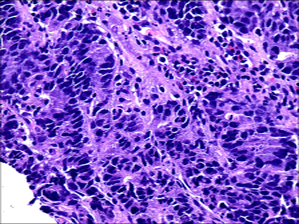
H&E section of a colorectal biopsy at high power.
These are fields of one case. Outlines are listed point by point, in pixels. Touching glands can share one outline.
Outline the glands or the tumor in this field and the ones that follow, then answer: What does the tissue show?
Tumor in the picture above:
(0, 0) (0, 161) (27, 175) (31, 201) (59, 223) (113, 223) (113, 205) (91, 185) (89, 157) (78, 150) (87, 139) (79, 132) (83, 120) (77, 108) (80, 100) (91, 103) (91, 126) (98, 136) (110, 124) (139, 129) (138, 112) (104, 108) (111, 94) (106, 88) (111, 50) (98, 41) (92, 24) (62, 33) (53, 49) (37, 47) (28, 39) (14, 0)
(34, 11) (42, 19) (50, 15) (63, 19) (68, 16) (68, 11) (75, 0) (34, 0)
(105, 169) (113, 201) (131, 223) (150, 223) (139, 203) (145, 194) (172, 202) (183, 223) (195, 218) (182, 183) (159, 171) (165, 152) (180, 162) (187, 181) (228, 210) (229, 218) (298, 223) (298, 173) (290, 133) (274, 128) (263, 107) (235, 102) (218, 92) (208, 93) (204, 106) (215, 125) (215, 139) (231, 157) (225, 167) (203, 158) (205, 141) (183, 138) (179, 128) (188, 119) (179, 105) (168, 101) (154, 107) (146, 146) (130, 146) (122, 159) (114, 158)
(159, 0) (160, 6) (176, 20) (183, 33) (195, 44) (205, 37) (203, 29) (205, 10) (200, 0)
(213, 0) (223, 22) (233, 22) (242, 32) (255, 29) (264, 36) (263, 45) (285, 73) (298, 76) (298, 0)
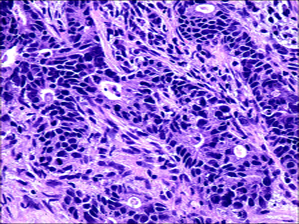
Tumor in the picture above:
(0, 0) (0, 96) (42, 111) (38, 130) (48, 140) (33, 165) (39, 176) (45, 175) (46, 168) (54, 170) (87, 128) (74, 98) (98, 91) (116, 100) (115, 110) (140, 121) (157, 143) (177, 155) (193, 175) (199, 175) (201, 197) (235, 208) (255, 205) (257, 213) (267, 212) (266, 166) (271, 159) (262, 149) (244, 142) (246, 136) (228, 114) (223, 99) (186, 84) (149, 59) (128, 77) (119, 77) (102, 59) (96, 28) (83, 0) (65, 0) (68, 37) (63, 45) (44, 34) (45, 26) (27, 0)
(62, 204) (81, 223) (210, 223) (208, 218) (170, 216) (161, 204) (149, 203) (142, 194) (123, 185) (112, 186) (93, 197) (69, 189)
(186, 0) (178, 9) (179, 29) (187, 39) (207, 44) (225, 42) (235, 50) (261, 114) (277, 135) (274, 143) (280, 145) (274, 152) (298, 180) (298, 96) (282, 83) (280, 70) (272, 61) (265, 59) (244, 32) (235, 30) (238, 23) (228, 14) (225, 2)
Colorectal adenocarcinoma.